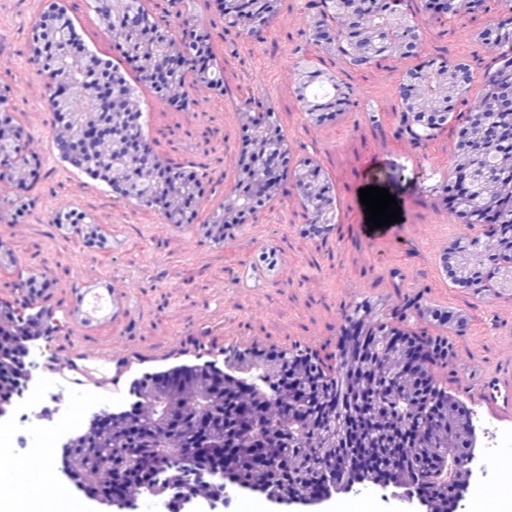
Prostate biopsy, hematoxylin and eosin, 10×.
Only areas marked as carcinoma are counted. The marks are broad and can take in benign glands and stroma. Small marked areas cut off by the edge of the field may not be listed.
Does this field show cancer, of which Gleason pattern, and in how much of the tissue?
Yes: adenocarcinoma of the prostate, Gleason pattern 4.
Pattern 4 in about 5% of the tissue.
No cribriform glands.